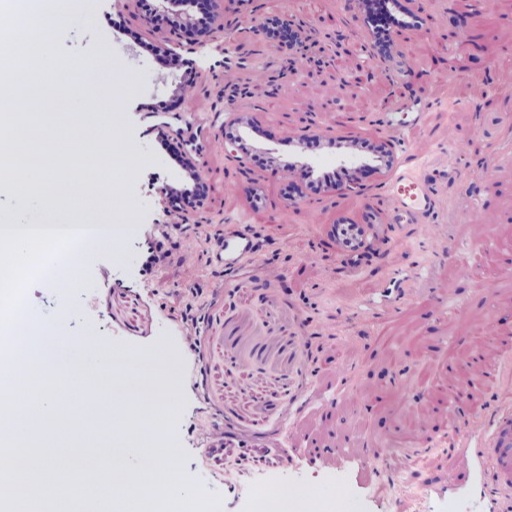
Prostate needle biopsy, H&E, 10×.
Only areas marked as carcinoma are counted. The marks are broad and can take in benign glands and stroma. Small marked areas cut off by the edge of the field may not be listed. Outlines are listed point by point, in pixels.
No carcinoma. Benign prostate.